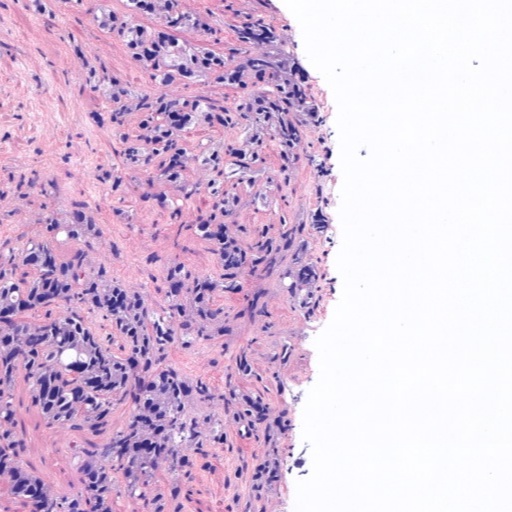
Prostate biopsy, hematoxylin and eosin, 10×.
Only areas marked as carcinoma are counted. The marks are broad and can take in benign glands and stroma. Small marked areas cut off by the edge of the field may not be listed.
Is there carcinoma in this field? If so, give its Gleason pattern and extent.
Yes: adenocarcinoma of the prostate, Gleason pattern 5.
Pattern 5 in about 10% of the tissue.